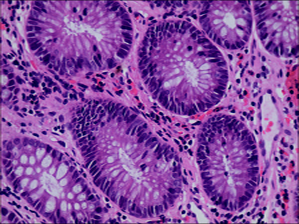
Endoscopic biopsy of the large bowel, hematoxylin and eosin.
Diagnosis: low-grade intraepithelial neoplasia.